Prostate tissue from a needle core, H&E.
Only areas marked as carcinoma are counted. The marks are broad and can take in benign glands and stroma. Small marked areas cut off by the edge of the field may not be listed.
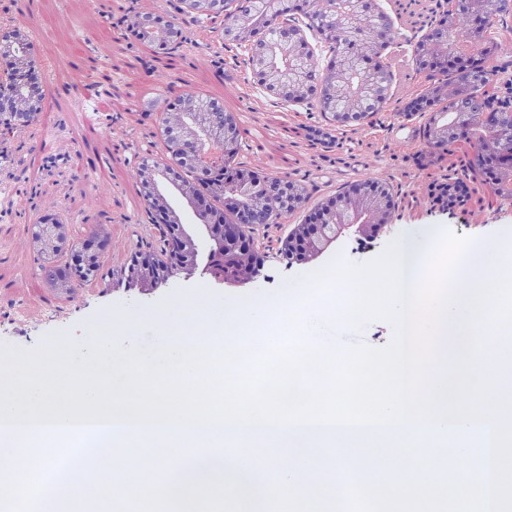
Adenocarcinoma, Gleason pattern 3 in about 75% of the tissue.